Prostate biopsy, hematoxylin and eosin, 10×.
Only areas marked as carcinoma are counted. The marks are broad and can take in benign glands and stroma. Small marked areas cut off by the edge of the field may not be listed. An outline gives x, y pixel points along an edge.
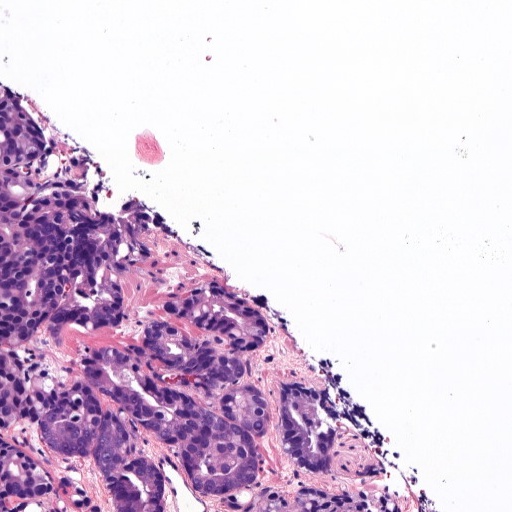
Adenocarcinoma, Gleason pattern 4 in about 20% of the tissue.
Pattern 4:
0,90 0,350 45,330 104,337 118,324 95,327 119,290 126,294 120,276 142,262 147,242 125,220 98,218 77,187 33,189 26,176 45,142